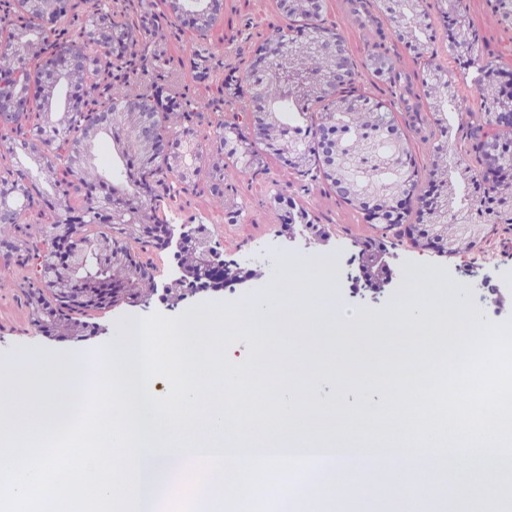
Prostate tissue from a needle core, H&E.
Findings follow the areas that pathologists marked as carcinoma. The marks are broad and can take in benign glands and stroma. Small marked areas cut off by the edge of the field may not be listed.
Adenocarcinoma of the prostate, Gleason pattern 4 in nearly all of the tissue.
No cribriform glands.